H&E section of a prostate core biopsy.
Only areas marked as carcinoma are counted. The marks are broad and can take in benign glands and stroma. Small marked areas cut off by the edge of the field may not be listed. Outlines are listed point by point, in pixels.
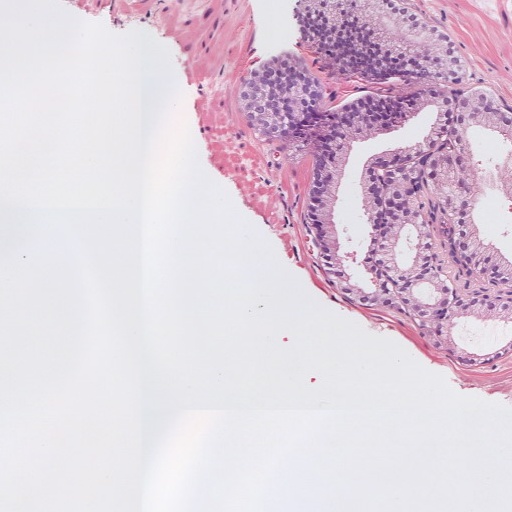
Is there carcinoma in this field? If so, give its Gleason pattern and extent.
Yes: adenocarcinoma of the prostate, Gleason pattern 4.
Pattern 4 in about 50% of the tissue.
There is a cribriform component.
Pattern 4:
258,64 244,93 255,135 269,144 310,144 314,151 301,218 318,244 333,290 352,305 397,313 427,345 464,371 506,354 511,337 491,350 471,350 457,341 460,320 511,326 511,298 454,288 436,263 419,199 423,179 450,218 465,269 511,289 511,253 504,252 499,239 484,239 477,221 478,204 487,193 499,193 511,216 511,106 490,85 472,86 456,96 450,86 431,83 398,94 363,91 342,97 330,108 315,73 299,57 277,56